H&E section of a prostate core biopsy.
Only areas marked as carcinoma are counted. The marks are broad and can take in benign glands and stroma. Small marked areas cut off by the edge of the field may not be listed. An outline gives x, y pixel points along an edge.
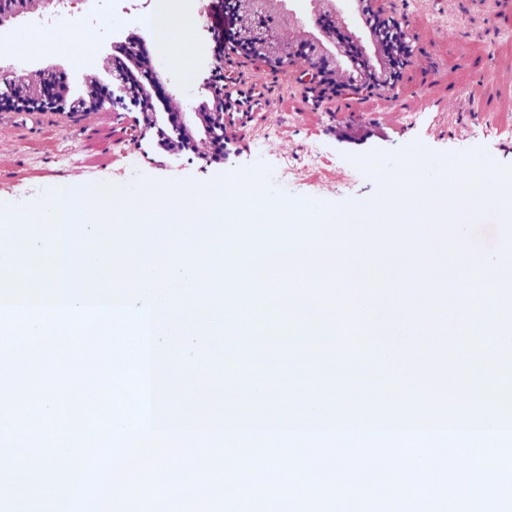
Benign prostatic tissue; no carcinoma.